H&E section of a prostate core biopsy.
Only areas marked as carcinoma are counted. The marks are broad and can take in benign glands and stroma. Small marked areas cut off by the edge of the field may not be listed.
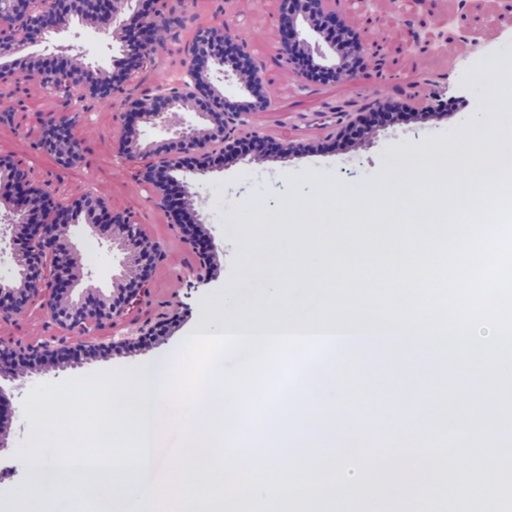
No carcinoma. Benign prostate.